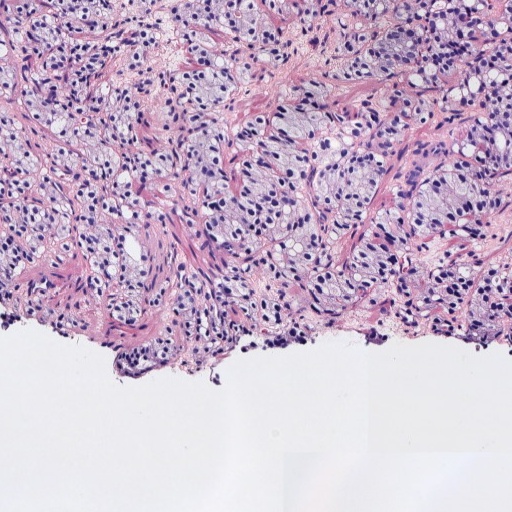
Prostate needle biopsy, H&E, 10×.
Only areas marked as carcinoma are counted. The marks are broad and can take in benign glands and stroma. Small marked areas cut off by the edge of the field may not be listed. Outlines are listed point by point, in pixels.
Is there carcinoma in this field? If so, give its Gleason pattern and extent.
Yes: adenocarcinoma of the prostate, Gleason pattern 4.
Pattern 4 in nearly all of the tissue.
No cribriform glands.
Pattern 4:
0,0 0,296 180,373 367,321 511,343 511,0